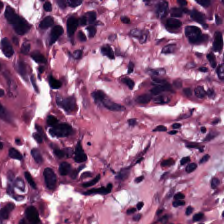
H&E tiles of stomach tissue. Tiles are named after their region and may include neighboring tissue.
Tissue class: tumor epithelium.
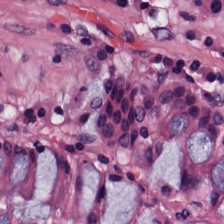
Tissue class: normal gastric mucosa.
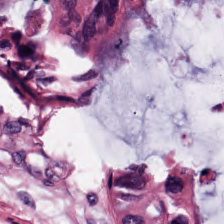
Tissue class: mucin.
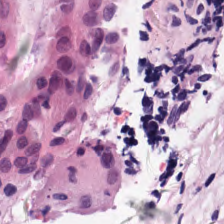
Tissue class: tumor epithelium.